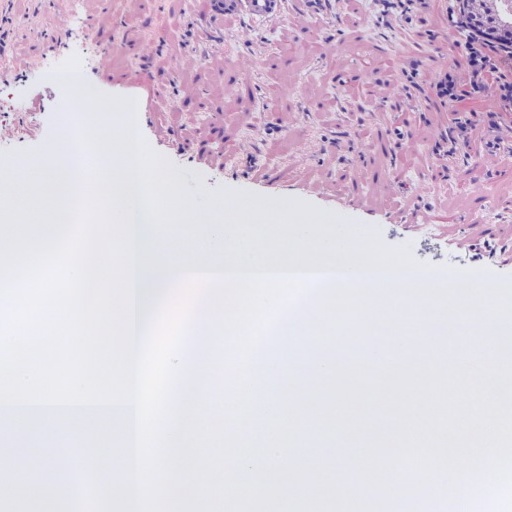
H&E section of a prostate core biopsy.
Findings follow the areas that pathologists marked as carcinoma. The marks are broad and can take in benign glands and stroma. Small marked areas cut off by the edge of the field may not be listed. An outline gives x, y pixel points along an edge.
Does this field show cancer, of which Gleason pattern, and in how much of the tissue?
Yes: adenocarcinoma of the prostate, Gleason pattern 5.
Pattern 5 in about 15% of the tissue.
Pattern 5:
446,0 444,2 444,20 452,34 450,41 452,45 457,45 466,57 465,87 461,89 457,75 453,74 450,68 444,67 440,71 434,86 435,100 427,90 427,84 421,77 423,70 426,68 424,59 408,54 406,61 400,62 398,65 398,71 403,81 401,91 406,101 409,101 410,104 418,104 419,108 414,115 404,115 400,124 393,124 391,133 394,141 404,141 411,129 418,123 423,124 428,131 434,130 432,116 435,120 442,121 442,126 429,147 431,162 439,167 439,182 442,186 452,180 451,167 454,164 459,164 459,170 467,171 469,167 480,160 475,154 475,145 471,139 474,133 483,125 486,125 489,132 481,138 479,152 486,157 490,155 493,160 499,161 490,164 490,169 484,174 482,184 502,183 508,177 507,171 502,167 511,166 511,134 505,129 502,118 490,101 486,84 474,78 483,71 487,71 492,74 492,81 496,84 505,84 509,82 509,76 498,61 481,47 483,39 466,27 453,2